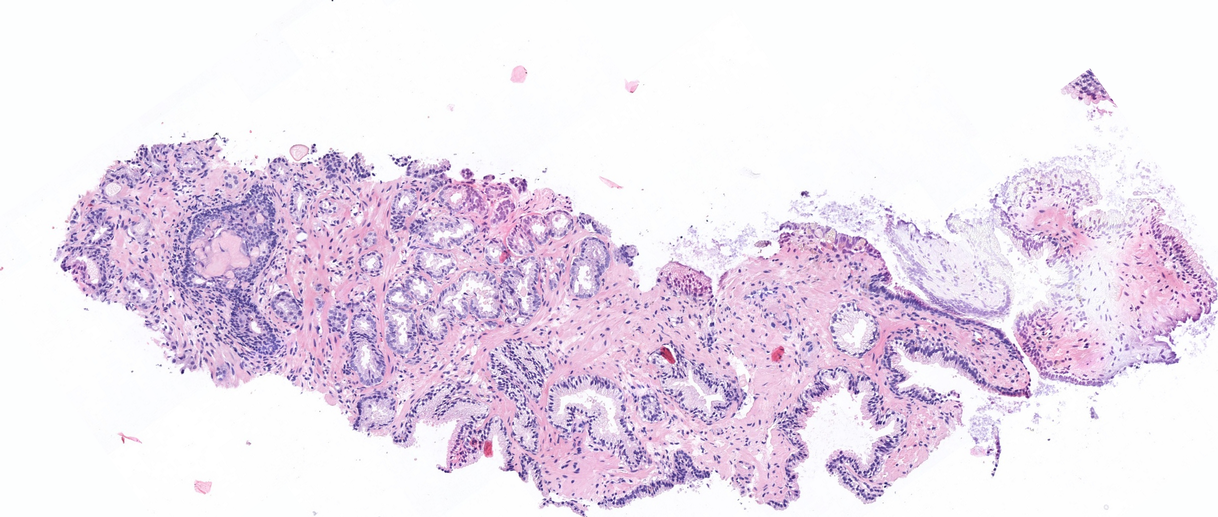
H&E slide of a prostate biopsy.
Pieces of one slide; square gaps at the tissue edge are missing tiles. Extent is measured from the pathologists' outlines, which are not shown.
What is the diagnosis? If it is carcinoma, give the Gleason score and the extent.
Adenocarcinoma of the prostate, Gleason score 3+3=6, grade group 1.
Carcinoma involves about 20% of the tissue.